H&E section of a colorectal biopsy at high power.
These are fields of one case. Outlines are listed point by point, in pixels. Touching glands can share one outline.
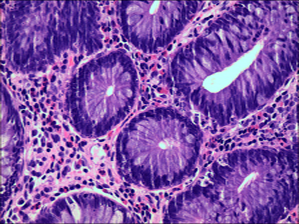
Glands in the picture above:
(0, 83) (0, 210) (20, 176) (23, 164) (20, 157) (23, 129) (8, 91)
(7, 8) (3, 29) (7, 65) (44, 71) (45, 64) (64, 49) (90, 54) (101, 47) (96, 0) (15, 0) (14, 8)
(29, 222) (139, 223) (138, 219) (127, 209) (118, 206) (110, 200) (105, 199) (99, 195) (93, 195) (90, 193) (80, 193) (78, 196) (71, 194) (60, 198) (54, 202) (44, 213)
(119, 51) (85, 63) (67, 84) (67, 108) (82, 137) (103, 134) (132, 106) (136, 72) (131, 60)
(199, 127) (171, 106) (140, 113) (116, 141) (122, 179) (157, 188) (193, 175) (202, 135)
(122, 38) (153, 53) (187, 24) (203, 0) (120, 0) (117, 21)
(298, 0) (239, 0) (176, 52) (163, 75) (167, 89) (220, 125) (233, 114) (244, 116) (298, 66)
(298, 144) (278, 151) (236, 149) (225, 166) (215, 161) (213, 184) (194, 184) (173, 198) (164, 223) (274, 223) (298, 204)
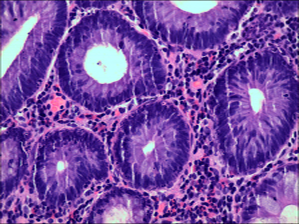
Glands in the picture above:
(65, 0) (0, 0) (0, 121) (40, 84) (65, 26)
(22, 128) (0, 134) (0, 198) (6, 197) (28, 173)
(81, 128) (48, 132) (38, 141) (35, 182) (46, 206) (54, 208) (78, 197) (92, 178) (106, 176) (103, 144)
(59, 52) (63, 93) (96, 112) (134, 94) (160, 92) (166, 83) (155, 42) (115, 11) (84, 16)
(88, 217) (88, 223) (148, 223) (150, 213) (137, 191) (117, 187) (105, 198) (96, 201)
(169, 104) (141, 105) (122, 122) (117, 134) (115, 158) (135, 187) (156, 189) (166, 185) (187, 160) (186, 125) (179, 111)
(133, 0) (150, 30) (194, 49) (221, 43) (255, 0)
(277, 53) (263, 51) (228, 67) (207, 101) (232, 174) (252, 173) (273, 160) (298, 120) (298, 78)
(298, 164) (280, 169) (255, 188) (240, 223) (298, 223)
(241, 34) (248, 40) (258, 39) (273, 33) (283, 24) (274, 21) (268, 15) (254, 15) (243, 25)
(264, 0) (265, 9) (277, 15) (292, 16) (298, 10) (298, 0)
Impression: low-grade dysplasia (intraepithelial neoplasia).